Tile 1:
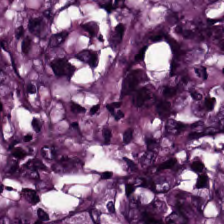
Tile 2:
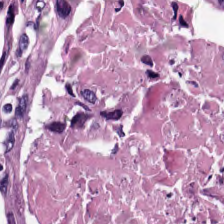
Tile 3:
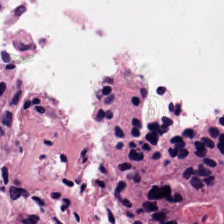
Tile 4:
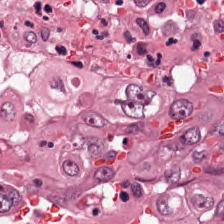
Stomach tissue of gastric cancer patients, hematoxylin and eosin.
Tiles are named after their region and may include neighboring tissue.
Tile 1: tumor epithelium.
Tile 2: debris.
Tile 3: debris.
Tile 4: tumor epithelium.